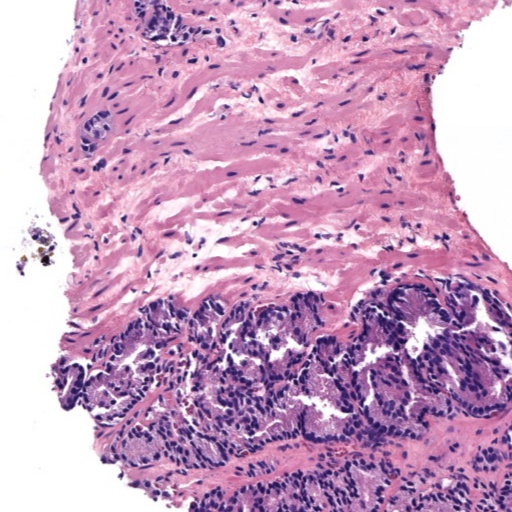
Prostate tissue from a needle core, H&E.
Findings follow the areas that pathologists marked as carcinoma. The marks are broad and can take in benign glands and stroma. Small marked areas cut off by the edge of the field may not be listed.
Adenocarcinoma of the prostate, Gleason pattern 4 in about 35% of the tissue.
Cribriform pattern: absent.